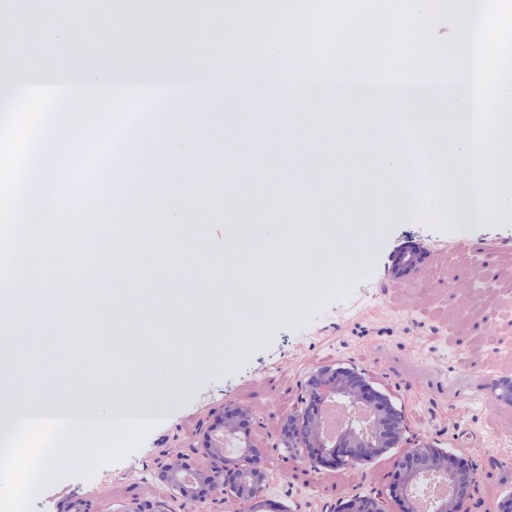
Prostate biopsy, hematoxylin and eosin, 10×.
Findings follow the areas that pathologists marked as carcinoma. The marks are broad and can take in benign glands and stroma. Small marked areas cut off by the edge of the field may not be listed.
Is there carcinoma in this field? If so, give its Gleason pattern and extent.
Yes: adenocarcinoma, Gleason pattern 3.
Pattern 3 in about 55% of the tissue.